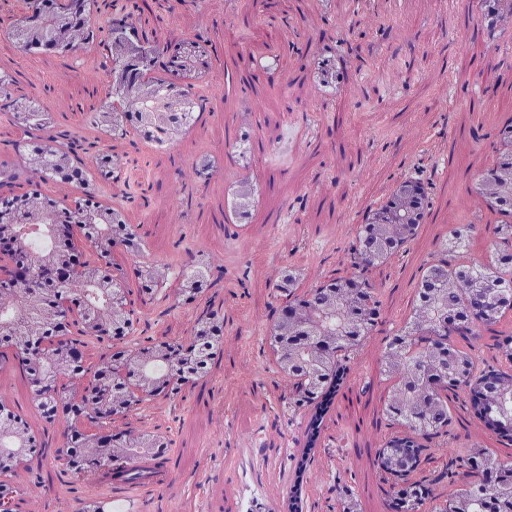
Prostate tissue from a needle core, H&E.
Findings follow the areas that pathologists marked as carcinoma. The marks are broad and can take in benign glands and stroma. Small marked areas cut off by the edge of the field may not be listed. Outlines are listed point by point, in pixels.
Prostatic adenocarcinoma, Gleason pattern 4 in about 65% of the tissue.
No cribriform glands.
Pattern 4:
0,0 19,15 0,33 0,54 110,76 91,109 51,119 0,75 0,511 143,511 148,477 177,461 171,434 153,428 148,415 218,379 230,306 251,308 259,296 268,383 232,448 224,511 287,511 279,478 295,456 323,477 342,510 374,511 308,441 311,403 368,354 376,386 363,467 374,504 511,511 511,458 463,442 476,369 463,338 476,333 498,368 511,370 511,104 465,132 469,153 489,163 467,189 480,226 448,225 399,286 442,200 437,141 418,147 375,192 351,257 313,285 299,264 231,278 271,206 309,163 347,83 336,47 308,43 308,119 277,177 256,121 236,128 220,153 198,149 198,191 223,206 207,236 165,266 139,239 158,223 163,198 137,179 136,164 192,147 207,117 200,80 238,51 220,35 118,21 99,0
473,0 467,15 469,47 480,64 511,79 511,0
493,377 481,384 474,403 479,414 489,424 511,434 511,374